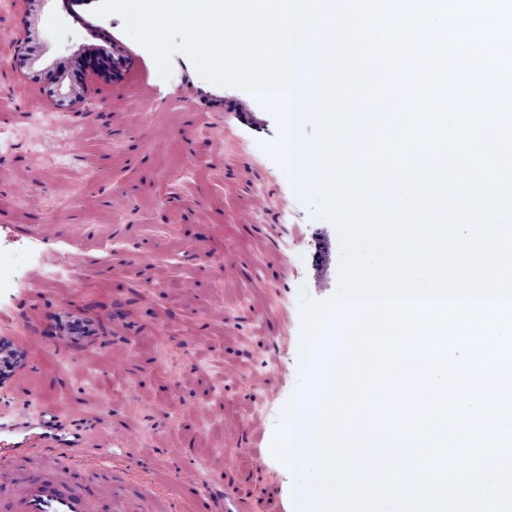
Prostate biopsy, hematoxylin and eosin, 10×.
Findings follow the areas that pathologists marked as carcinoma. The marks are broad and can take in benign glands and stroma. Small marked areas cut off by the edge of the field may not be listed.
No carcinoma. Benign prostate.